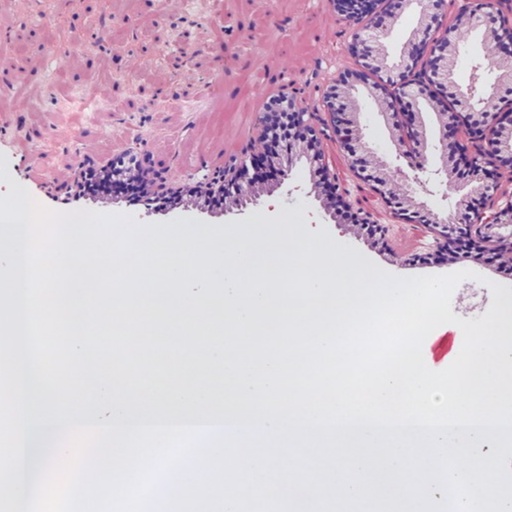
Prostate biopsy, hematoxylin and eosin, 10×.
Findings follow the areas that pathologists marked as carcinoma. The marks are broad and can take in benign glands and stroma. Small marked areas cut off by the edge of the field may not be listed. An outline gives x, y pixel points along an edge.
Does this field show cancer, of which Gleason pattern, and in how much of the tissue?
No carcinoma. Benign prostate.